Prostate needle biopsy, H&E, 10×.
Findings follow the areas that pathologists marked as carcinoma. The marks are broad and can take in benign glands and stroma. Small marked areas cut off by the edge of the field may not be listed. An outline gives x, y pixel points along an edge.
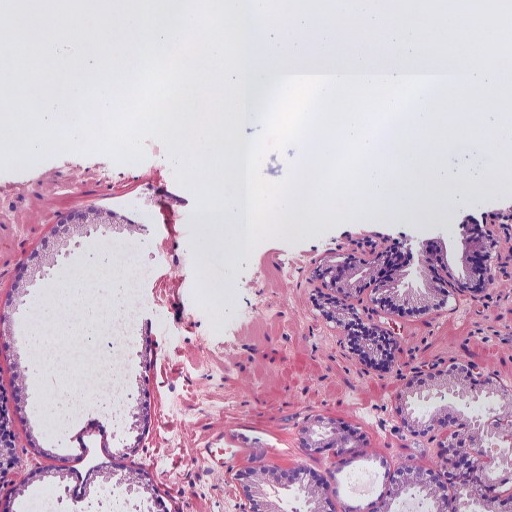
Adenocarcinoma, Gleason pattern 3 in about 60% of the tissue.
Pattern 3:
53,211 0,286 2,378 33,459 2,489 0,511 18,511 44,481 61,484 53,500 70,511 83,503 105,511 106,490 121,491 121,511 180,511 148,455 150,358 172,264 152,233 113,207
490,227 456,223 456,248 441,231 411,247 353,239 304,275 306,310 379,390 382,416 304,417 287,456 230,464 224,482 242,509 511,511 511,373 470,357 419,367 395,335 493,292